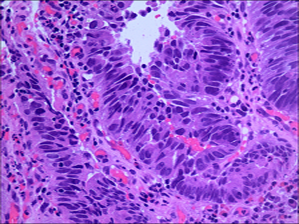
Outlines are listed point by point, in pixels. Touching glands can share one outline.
Colorectal biopsy, H&E, 400×.
Impression: adenocarcinoma.
Tumor:
27,74 28,79 24,82 24,86 32,87 45,99 43,108 39,103 31,102 30,109 37,115 32,120 35,129 44,139 40,147 48,157 59,163 60,182 55,189 59,192 58,204 71,209 76,215 70,219 76,223 147,223 139,208 127,202 124,193 109,179 104,178 100,181 96,192 92,190 87,192 83,188 83,182 77,178 82,166 72,165 69,159 71,147 77,142 74,131 65,125 63,115 50,106 37,80
114,0 108,15 90,23 87,64 105,74 109,116 121,113 120,126 134,134 140,158 197,200 235,201 266,190 293,149 258,149 221,169 218,161 239,142 222,116 193,100 202,90 216,94 231,70 231,42 189,13 219,6 210,0
298,0 268,0 257,21 275,44 267,81 275,88 268,99 277,107 298,102